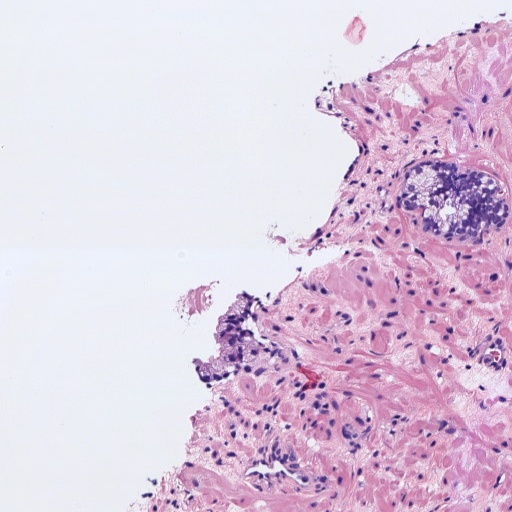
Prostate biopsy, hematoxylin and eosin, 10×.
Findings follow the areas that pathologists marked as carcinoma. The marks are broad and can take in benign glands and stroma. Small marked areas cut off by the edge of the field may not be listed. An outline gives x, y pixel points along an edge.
Benign prostatic tissue; no carcinoma.